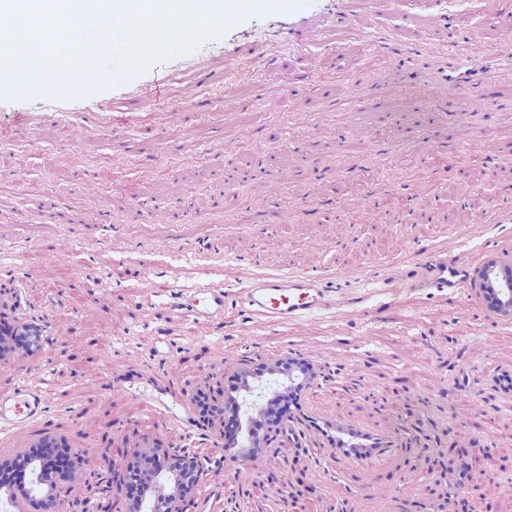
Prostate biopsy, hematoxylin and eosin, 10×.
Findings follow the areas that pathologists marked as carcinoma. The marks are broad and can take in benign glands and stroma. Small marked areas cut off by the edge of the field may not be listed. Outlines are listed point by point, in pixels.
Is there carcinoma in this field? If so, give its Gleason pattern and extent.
No carcinoma. Benign prostate.